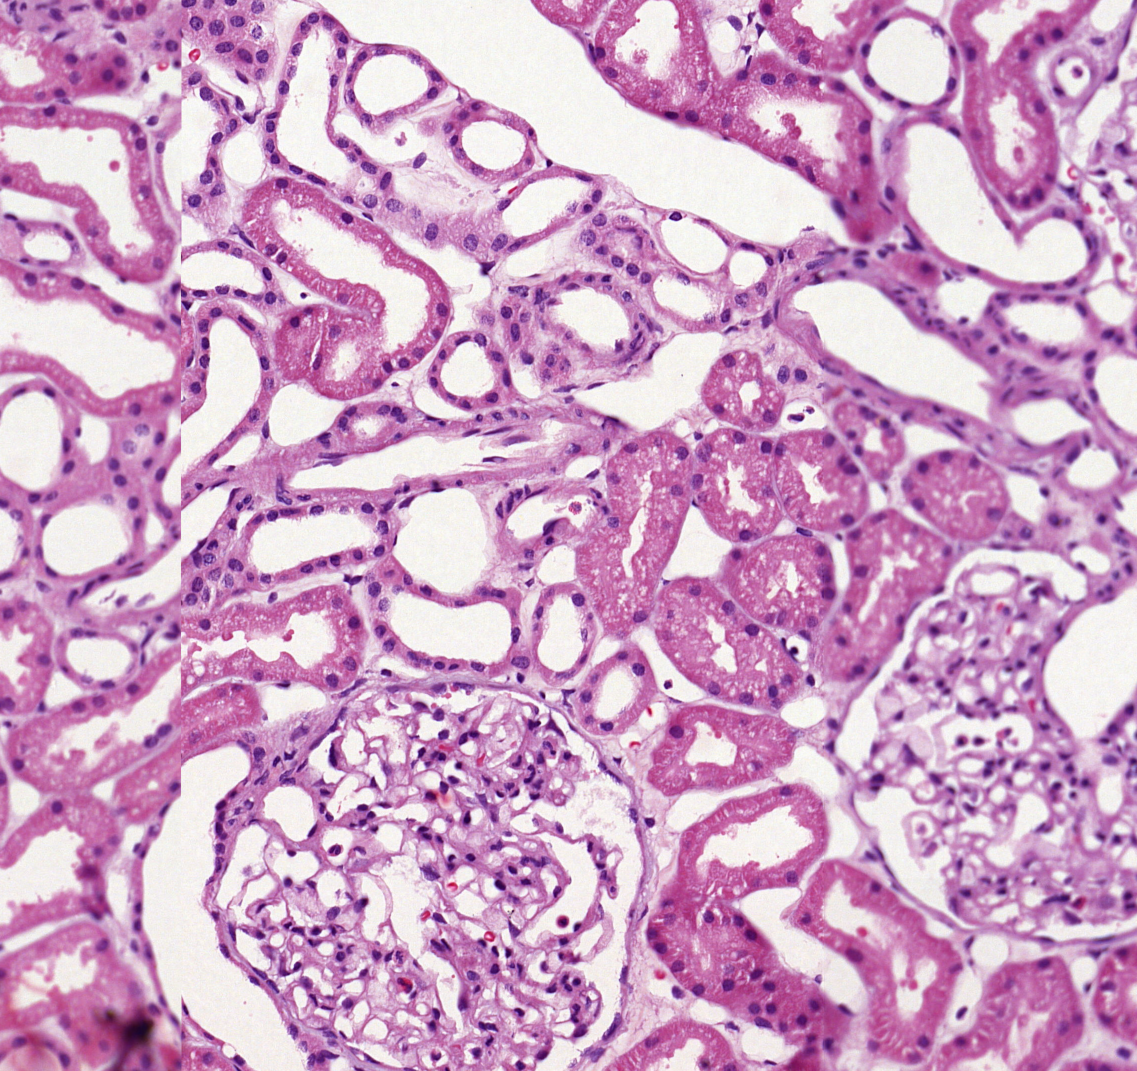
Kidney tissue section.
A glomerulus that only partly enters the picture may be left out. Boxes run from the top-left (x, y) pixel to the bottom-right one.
Non-sclerosed glomerulus: (201, 670) to (644, 1070) (cut by the edge)
Non-sclerosed glomerulus: (825, 526) to (1136, 970) (cut by the edge)
2 glomeruli, none sclerotic.